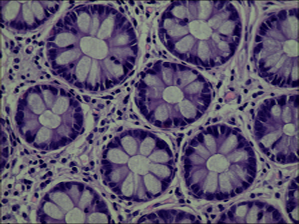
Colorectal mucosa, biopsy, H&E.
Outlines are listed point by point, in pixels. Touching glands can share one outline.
Crypts:
0,26 24,33 49,18 62,0 0,0
0,118 0,172 4,169 8,156 8,150 6,142 5,121
29,88 19,100 15,116 26,141 42,149 53,149 67,144 83,131 80,103 70,93 50,85
37,210 38,223 113,223 102,197 79,182 58,183 43,196
78,5 50,30 50,70 93,90 119,83 131,71 136,55 133,29 110,6
129,130 109,141 103,152 102,179 120,198 151,200 171,182 173,158 166,143 143,129
140,73 135,102 155,125 174,127 193,122 209,103 208,84 193,69 158,61
138,220 138,223 201,223 195,216 181,210 159,210
172,0 158,22 159,37 167,49 199,66 225,62 239,43 240,31 230,1
225,124 209,126 186,146 186,184 208,200 233,196 246,188 255,174 255,155 250,145
285,222 274,207 260,201 241,202 221,212 218,223
298,8 270,15 256,37 255,65 272,84 298,86
266,99 255,119 257,143 274,161 298,162 298,95
298,177 292,181 286,190 286,208 292,223 298,223
The tissue shows benign colorectal glands without dysplasia.